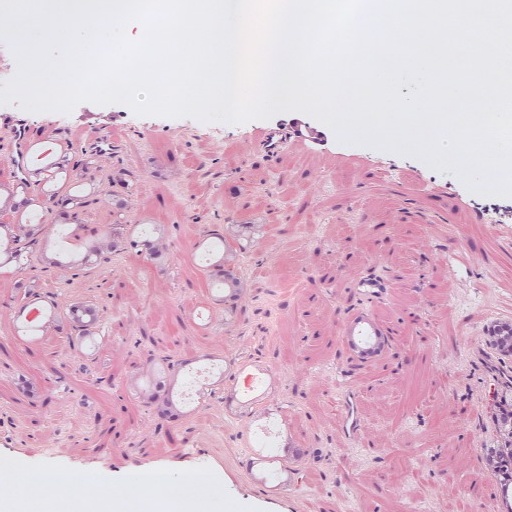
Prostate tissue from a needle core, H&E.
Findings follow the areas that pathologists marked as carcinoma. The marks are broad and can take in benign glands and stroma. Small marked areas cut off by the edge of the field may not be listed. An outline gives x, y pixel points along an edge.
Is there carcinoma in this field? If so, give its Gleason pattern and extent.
Yes: adenocarcinoma of the prostate, Gleason pattern 4.
Pattern 4 in about 25% of the tissue.
Pattern 4:
35,143 22,158 25,180 35,189 32,196 16,203 11,196 15,179 0,179 0,276 9,282 4,299 14,308 11,331 23,347 47,333 72,341 72,353 82,362 92,363 104,353 123,355 123,350 110,340 108,317 103,308 77,298 65,304 66,316 61,314 56,319 55,296 26,285 31,260 37,253 46,266 95,270 117,257 124,258 160,283 169,279 177,266 172,224 162,211 148,209 134,216 117,235 91,243 82,232 89,222 89,211 104,207 122,214 132,209 139,188 139,169 128,163 118,164 115,186 103,187 102,182 100,186 91,178 74,180 70,176 77,159 63,139
262,211 225,219 223,227 210,225 201,230 191,245 191,264 205,280 205,296 185,307 185,318 194,333 217,340 216,353 160,359 139,351 131,355 128,352 127,357 135,363 126,370 134,406 140,411 152,408 164,424 199,415 218,387 227,390 229,419 247,424 241,463 244,478 263,489 288,491 294,488 293,472 309,458 306,441 292,435 284,423 284,405 290,396 284,394 272,409 266,407 274,384 273,373 260,359 224,352 220,335 228,331 233,318 239,318 249,298 247,284 236,269 244,253 266,244 272,232
381,275 366,272 356,277 352,286 356,311 347,319 333,346 315,366 315,371 323,369 340,355 351,355 361,361 374,361 385,351 384,331 368,316 370,303 387,294 387,283
497,309 483,316 478,326 478,338 482,348 490,356 511,364 511,312
508,386 496,398 492,408 492,421 496,427 485,438 482,462 502,482 508,509 511,511 511,386